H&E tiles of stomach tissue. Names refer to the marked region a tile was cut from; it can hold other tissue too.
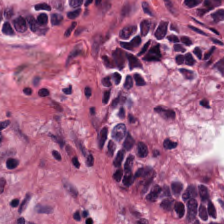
Tissue class: tumor epithelium.
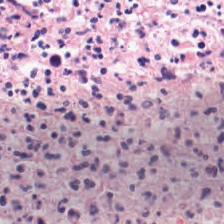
Tissue class: debris.